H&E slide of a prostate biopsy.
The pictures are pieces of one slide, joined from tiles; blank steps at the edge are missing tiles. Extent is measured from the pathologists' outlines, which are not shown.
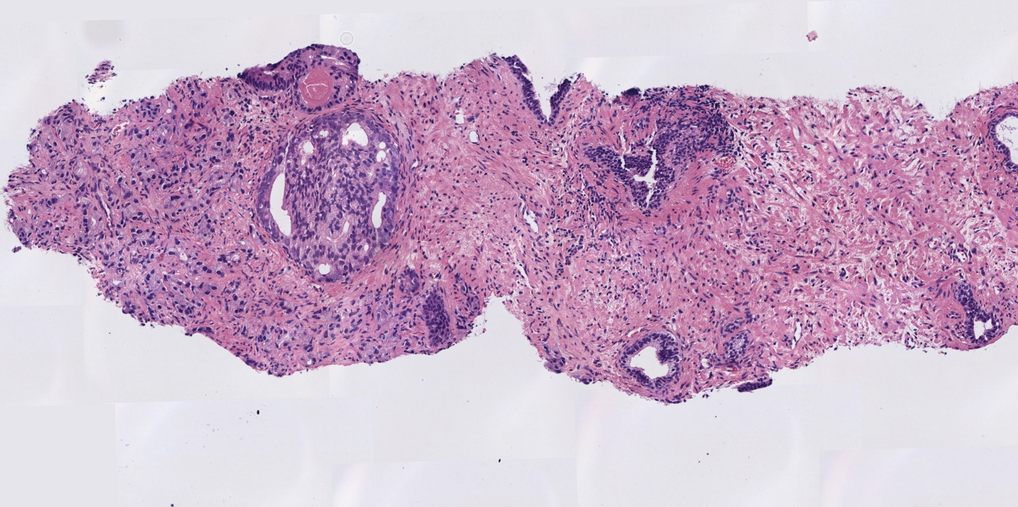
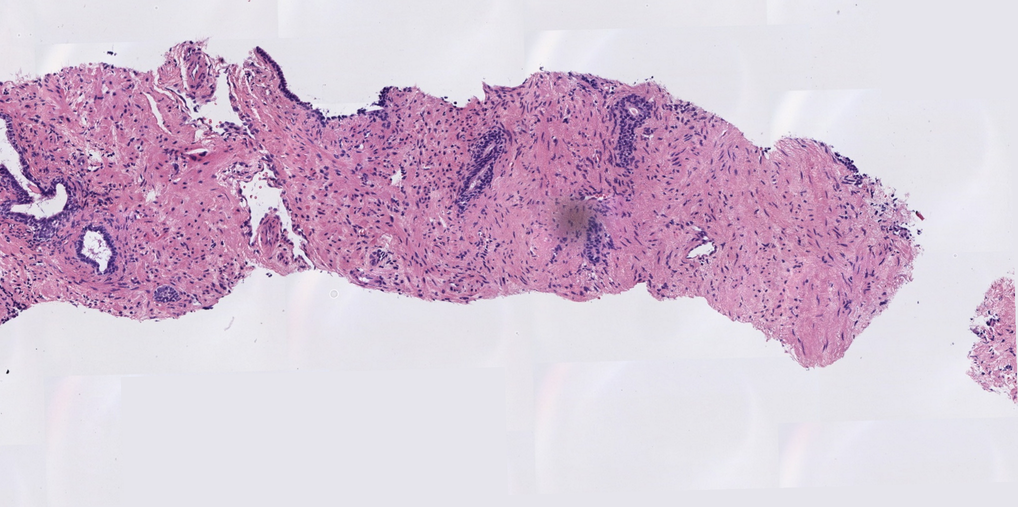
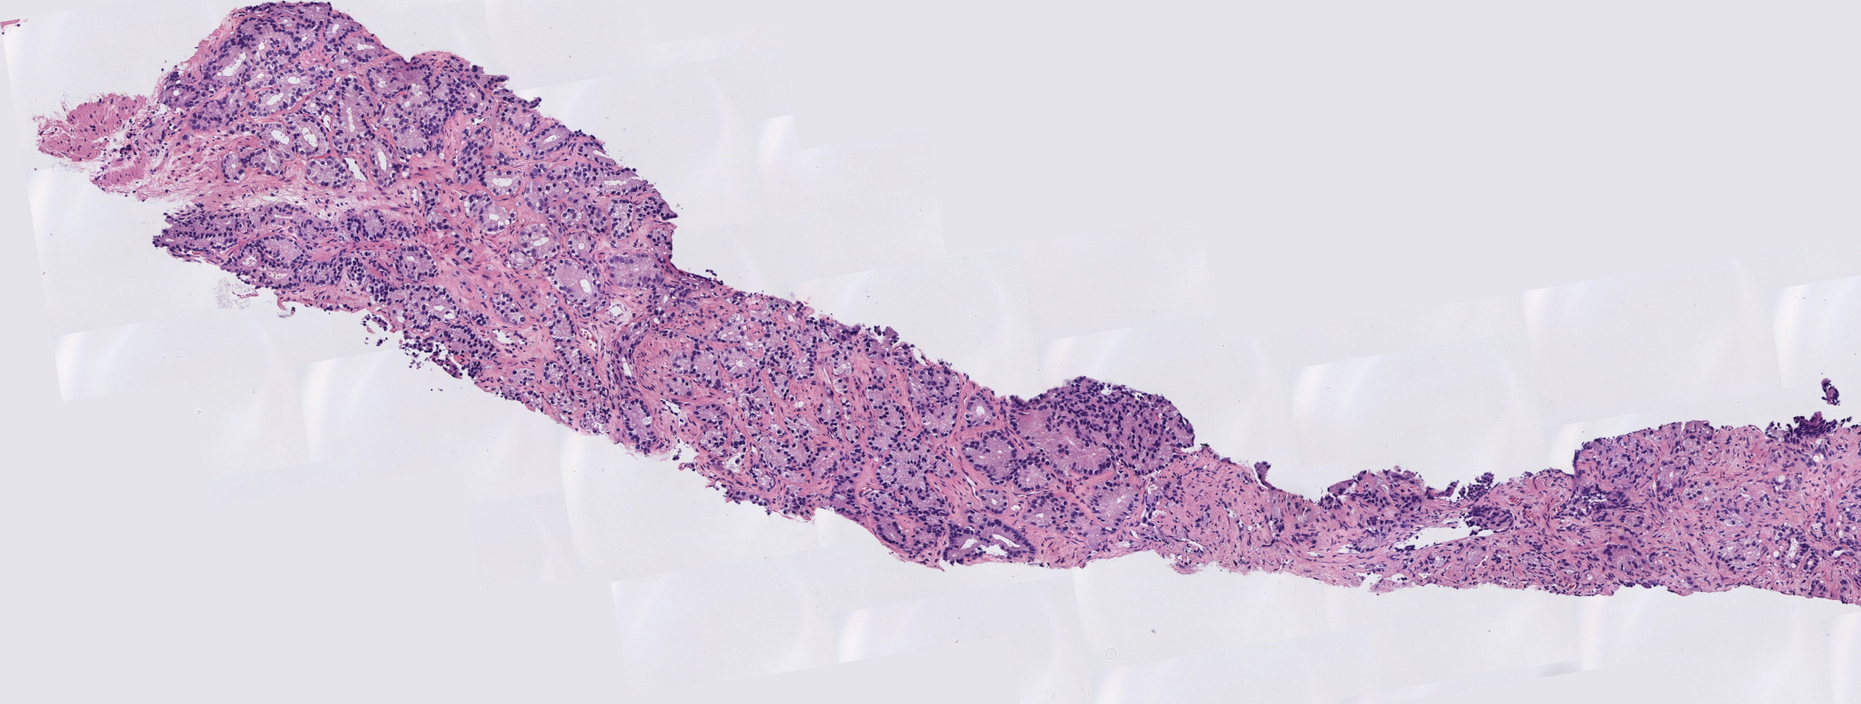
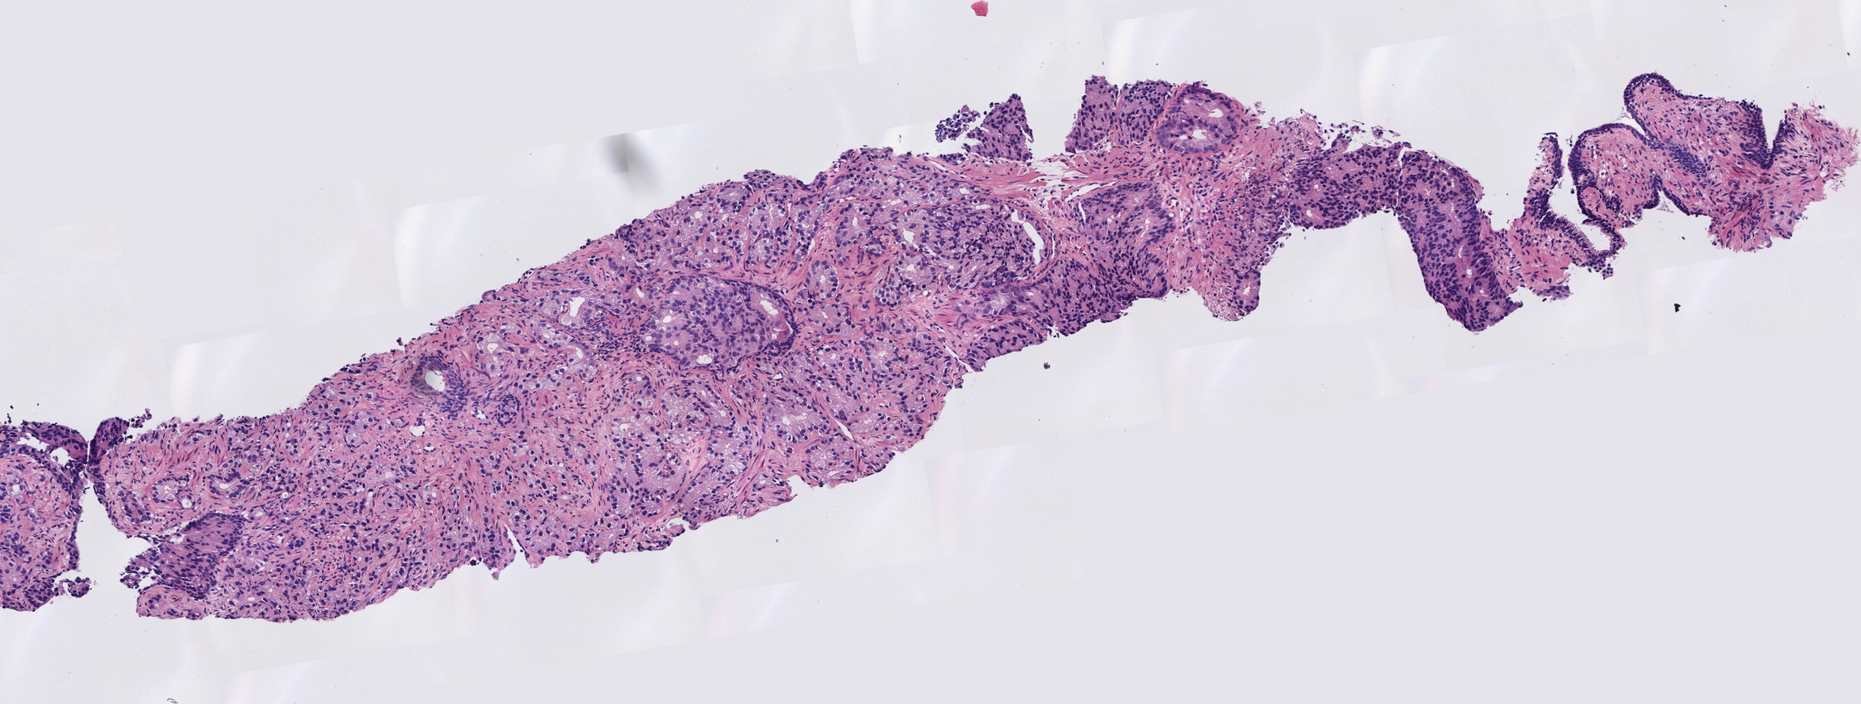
Adenocarcinoma of the prostate, Gleason score 4+5=9, grade group 5.
Carcinoma involves about 45% of the tissue.
Cribriform pattern 4 is present.